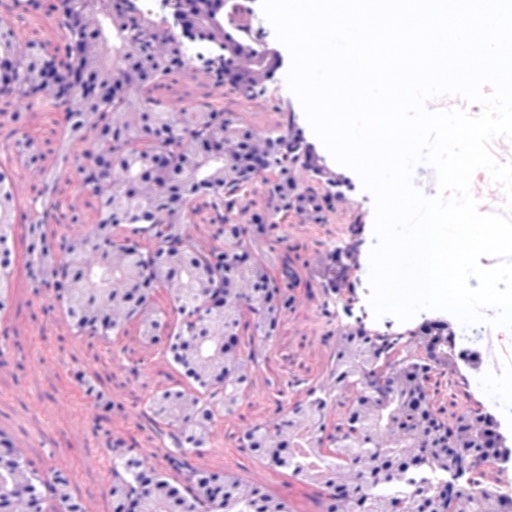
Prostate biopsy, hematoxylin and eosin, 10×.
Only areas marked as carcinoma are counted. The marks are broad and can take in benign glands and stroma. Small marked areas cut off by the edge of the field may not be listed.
Diagnosis: adenocarcinoma of the prostate
Gleason pattern 4: under 5% of the tissue